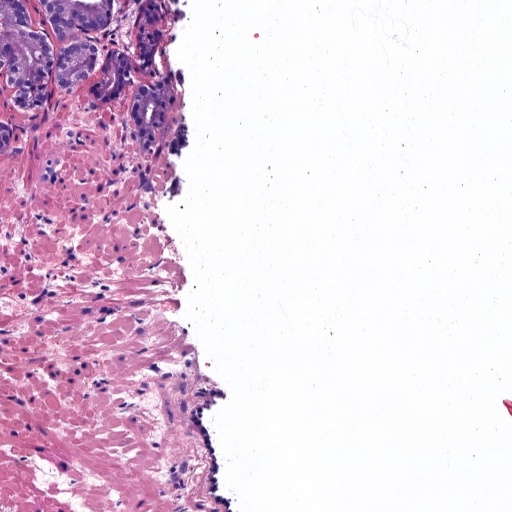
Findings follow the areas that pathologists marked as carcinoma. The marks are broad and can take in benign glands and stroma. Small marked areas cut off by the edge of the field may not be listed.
H&E section of a prostate core biopsy.
Diagnosis: prostatic adenocarcinoma
Gleason pattern 4: about 5% of the tissue
Gleason pattern 3: under 5% of the tissue
No cribriform glands.